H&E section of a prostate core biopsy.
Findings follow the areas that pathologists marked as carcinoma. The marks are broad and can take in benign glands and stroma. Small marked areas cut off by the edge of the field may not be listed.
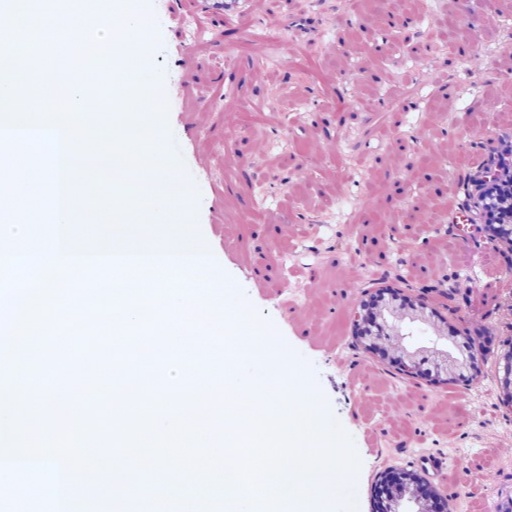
Benign prostatic tissue; no carcinoma.